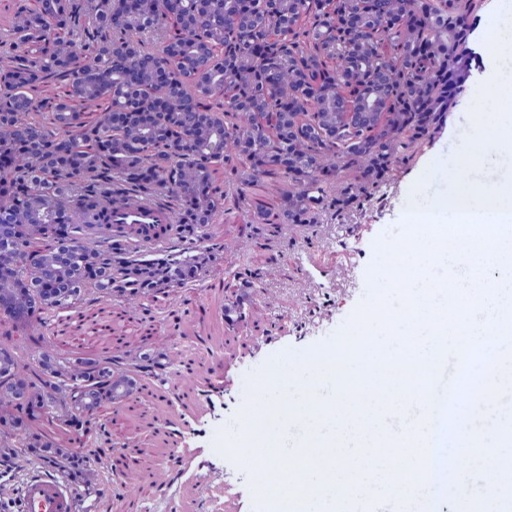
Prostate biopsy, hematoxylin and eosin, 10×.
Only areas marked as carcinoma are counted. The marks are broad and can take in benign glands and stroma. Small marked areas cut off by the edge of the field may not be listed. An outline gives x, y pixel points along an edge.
Adenocarcinoma of the prostate, Gleason pattern 4 in about 55% of the tissue.
Pattern 4:
0,308 202,287 220,205 424,121 461,35 426,0 0,0; excluding 78,211 81,205 107,189 137,186 152,194 171,229 186,240 178,243 137,243 90,229 78,220